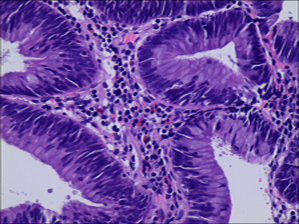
Colorectal mucosa, biopsy, H&E.
Diagnosis: high-grade dysplasia (intraepithelial neoplasia).